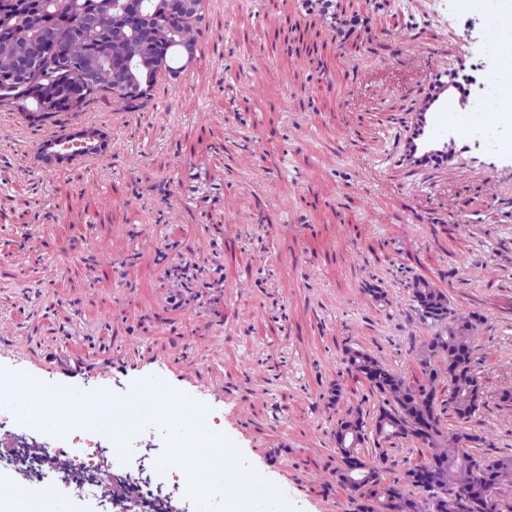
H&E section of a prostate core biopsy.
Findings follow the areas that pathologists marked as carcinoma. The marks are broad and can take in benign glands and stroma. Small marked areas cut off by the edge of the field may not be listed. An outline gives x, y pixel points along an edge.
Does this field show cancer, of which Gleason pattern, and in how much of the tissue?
Yes: adenocarcinoma of the prostate, Gleason pattern 4.
Pattern 4 in about 25% of the tissue.
Cribriform glands are present.
Pattern 4:
(0, 99) (45, 125) (102, 98) (148, 98) (196, 61) (206, 0) (0, 0)
(413, 264) (394, 295) (419, 360) (397, 364) (363, 338) (339, 340) (347, 395) (328, 434) (330, 460) (361, 511) (511, 511) (511, 347) (476, 327) (439, 268)